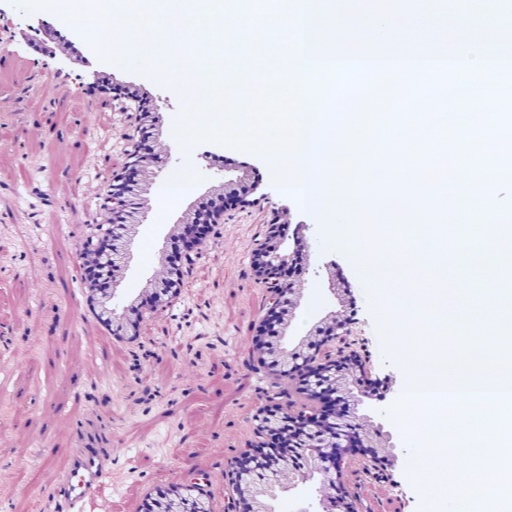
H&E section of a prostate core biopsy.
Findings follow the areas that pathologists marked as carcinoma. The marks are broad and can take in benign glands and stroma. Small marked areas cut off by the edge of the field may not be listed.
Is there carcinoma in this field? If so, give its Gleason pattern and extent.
Benign prostatic tissue; no carcinoma.